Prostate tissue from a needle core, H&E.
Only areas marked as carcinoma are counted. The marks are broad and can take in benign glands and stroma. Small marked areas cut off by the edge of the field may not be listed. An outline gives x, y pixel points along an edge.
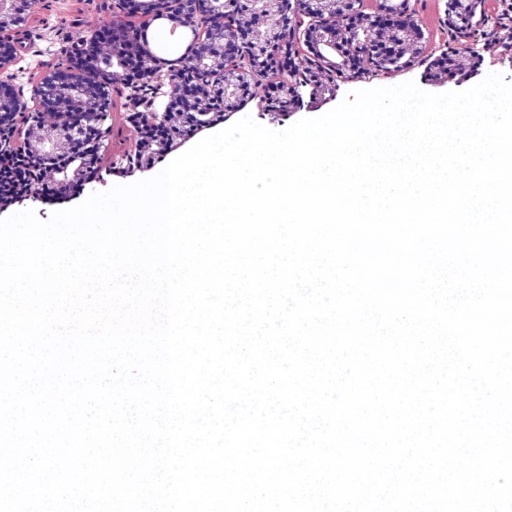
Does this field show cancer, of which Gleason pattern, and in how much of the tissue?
Yes: adenocarcinoma, Gleason pattern 4.
Pattern 4 in about 45% of the tissue.
Cribriform pattern: absent.
Pattern 4:
107,0 125,15 158,15 140,31 149,67 115,90 140,171 229,115 260,78 398,74 430,44 419,23 361,0